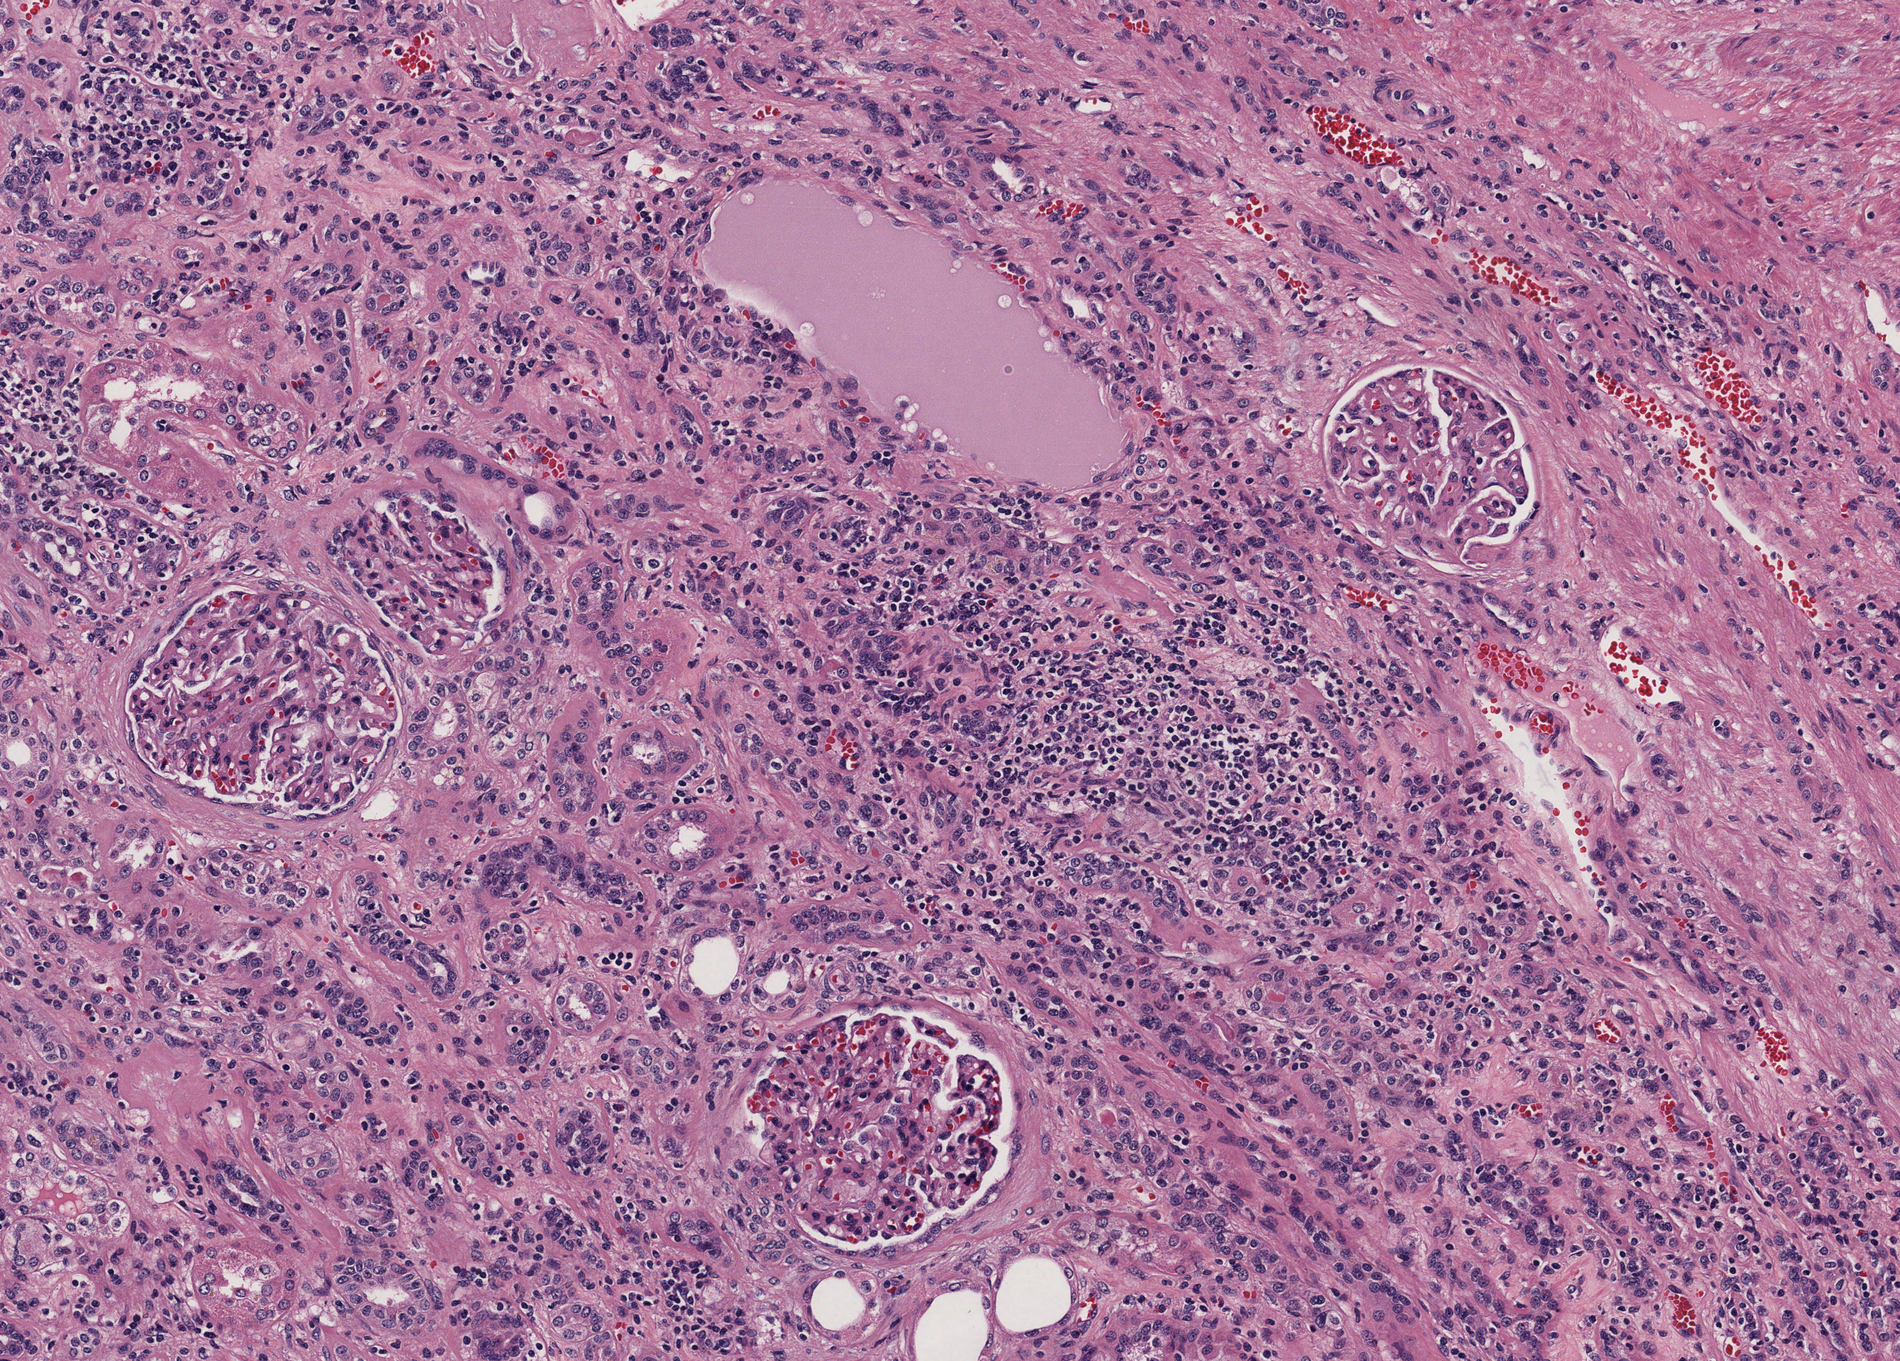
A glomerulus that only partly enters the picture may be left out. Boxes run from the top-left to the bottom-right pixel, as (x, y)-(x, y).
Renal histology, hematoxylin and eosin.
Normal glomerulus: (118, 577)-(412, 825)
Normal glomerulus: (314, 474)-(514, 661)
Normal glomerulus: (737, 993)-(1028, 1266)
Normal glomerulus: (1316, 355)-(1553, 582)
4 glomeruli, none sclerosed.